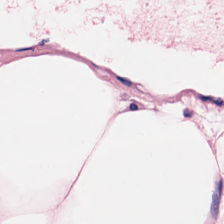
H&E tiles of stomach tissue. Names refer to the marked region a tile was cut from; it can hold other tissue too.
Region of adipose tissue.
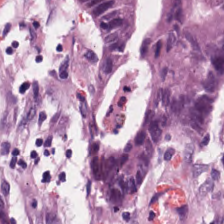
Region of tumor epithelium.